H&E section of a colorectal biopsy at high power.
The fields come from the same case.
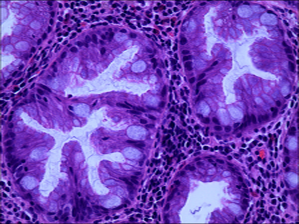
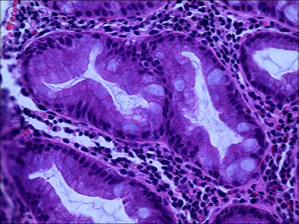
Diagnosis: serrated adenoma.